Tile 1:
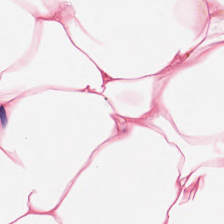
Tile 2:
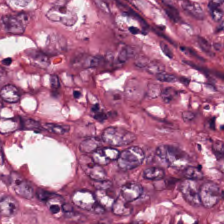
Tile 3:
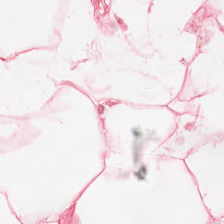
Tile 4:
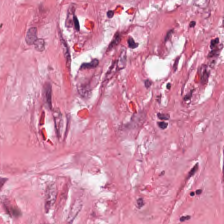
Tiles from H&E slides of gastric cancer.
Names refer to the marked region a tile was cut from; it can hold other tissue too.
Tile 1: adipose tissue.
Tile 2: tumor epithelium.
Tile 3: adipose tissue.
Tile 4: stroma.